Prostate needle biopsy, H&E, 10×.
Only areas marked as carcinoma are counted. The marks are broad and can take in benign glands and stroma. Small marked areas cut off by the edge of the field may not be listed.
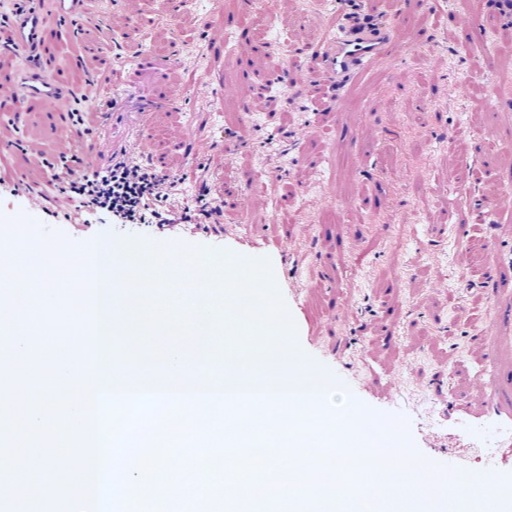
Benign prostatic tissue; no carcinoma.